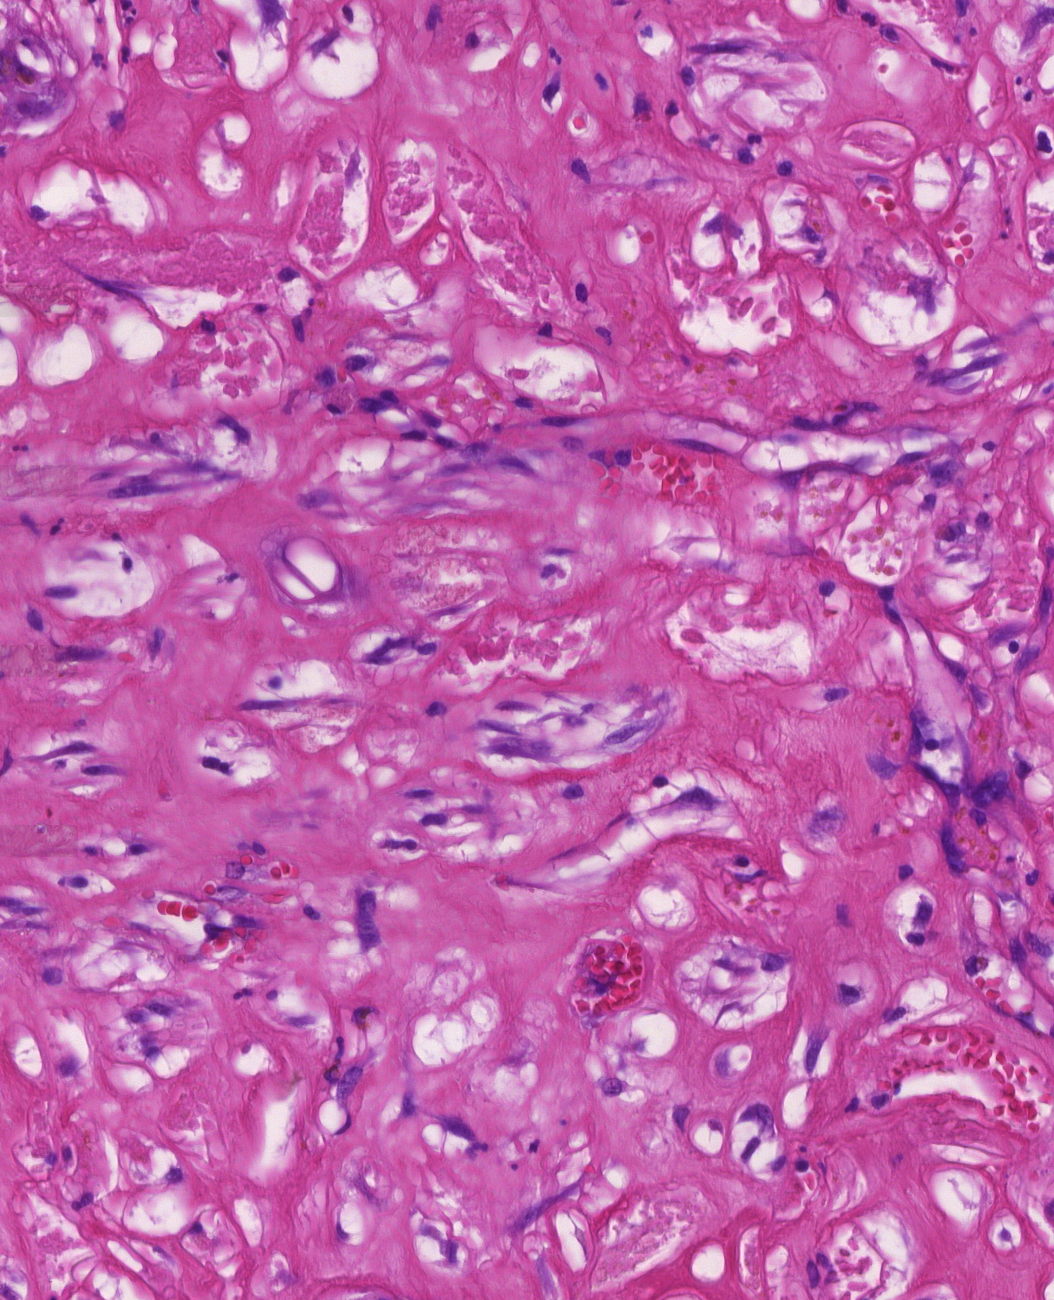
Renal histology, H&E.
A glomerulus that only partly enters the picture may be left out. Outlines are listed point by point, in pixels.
This field holds no glomerulus.